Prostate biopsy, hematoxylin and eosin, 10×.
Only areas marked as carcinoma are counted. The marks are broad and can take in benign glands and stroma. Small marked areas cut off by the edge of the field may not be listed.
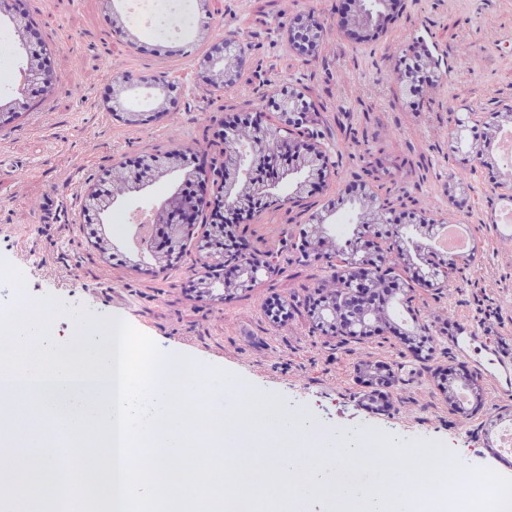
Prostatic adenocarcinoma, Gleason pattern 4 in about 35% and pattern 3 in about 10% of the tissue.
No cribriform glands.